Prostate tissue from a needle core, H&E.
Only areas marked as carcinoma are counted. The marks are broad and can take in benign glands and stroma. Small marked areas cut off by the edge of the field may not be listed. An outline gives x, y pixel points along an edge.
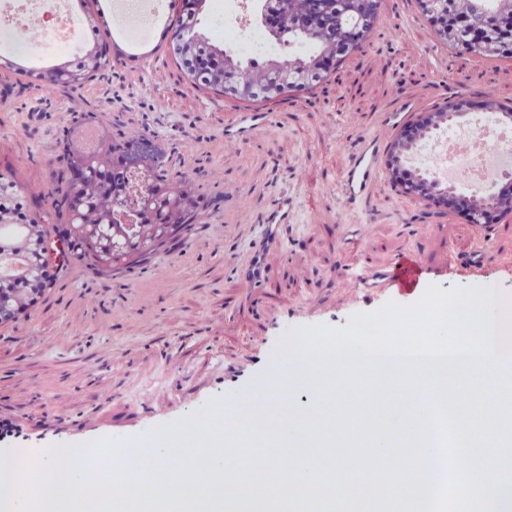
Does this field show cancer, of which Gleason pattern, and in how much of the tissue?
Yes: adenocarcinoma of the prostate, Gleason patterns 4 and 3.
Pattern 4 in about 30% and pattern 3 in about 10% of the tissue.
Pattern 4:
0,170 2,325 20,317 43,298 53,269 53,245 50,225 29,211 28,188 17,178
87,271 126,277 182,237 217,195 208,177 162,173 166,147 128,137 95,112 86,79 111,58 141,62 163,48 185,83 200,94 231,102 275,103 322,82 361,47 378,21 380,0 259,0 257,10 250,9 250,0 232,0 237,29 244,34 249,28 262,28 275,44 274,56 236,57 229,45 214,42 203,30 209,0 0,0 0,28 12,28 32,48 47,51 52,43 73,45 69,57 49,63 24,63 0,51 0,109 12,97 13,78 60,84 80,100 81,109 62,118 57,127 64,184 54,202 63,240
418,0 428,30 450,54 511,61 511,0
Pattern 3:
490,92 439,101 396,127 380,158 385,183 468,227 500,223 511,211 511,108